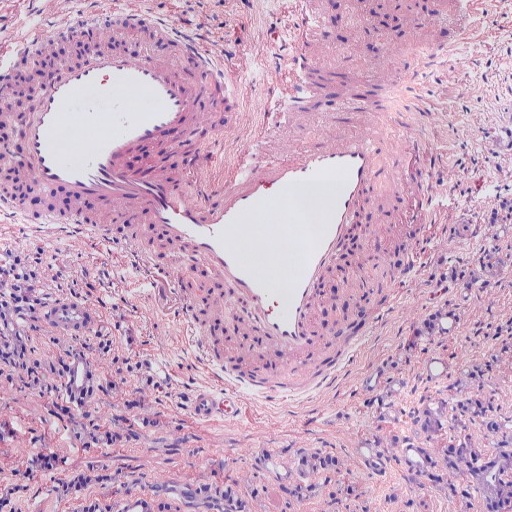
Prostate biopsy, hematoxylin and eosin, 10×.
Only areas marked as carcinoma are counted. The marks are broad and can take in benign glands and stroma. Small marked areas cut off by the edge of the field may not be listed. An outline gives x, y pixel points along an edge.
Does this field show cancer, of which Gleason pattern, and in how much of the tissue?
Yes: adenocarcinoma, Gleason pattern 5.
Pattern 5 in about 35% of the tissue.
Pattern 5:
511,235 464,253 319,431 191,466 251,425 245,404 172,384 0,241 0,511 511,511